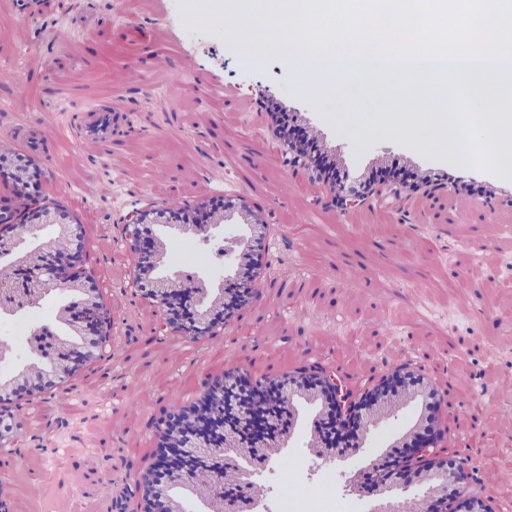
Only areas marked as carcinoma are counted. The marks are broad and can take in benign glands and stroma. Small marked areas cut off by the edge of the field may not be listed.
H&E section of a prostate core biopsy.
No carcinoma. Benign prostate.